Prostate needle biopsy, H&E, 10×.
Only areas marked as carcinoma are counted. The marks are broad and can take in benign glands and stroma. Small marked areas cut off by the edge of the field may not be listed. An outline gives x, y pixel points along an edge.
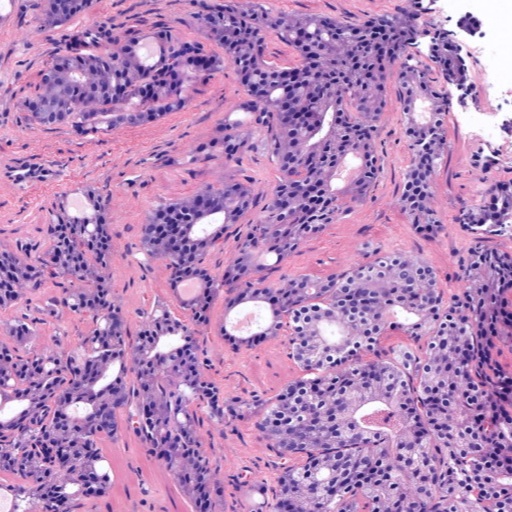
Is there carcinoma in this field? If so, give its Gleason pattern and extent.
Yes: adenocarcinoma of the prostate, Gleason pattern 4.
Pattern 4 in nearly all of the tissue.
Pattern 4:
5,0 5,511 511,511 511,189 433,199 447,81 478,72 434,0